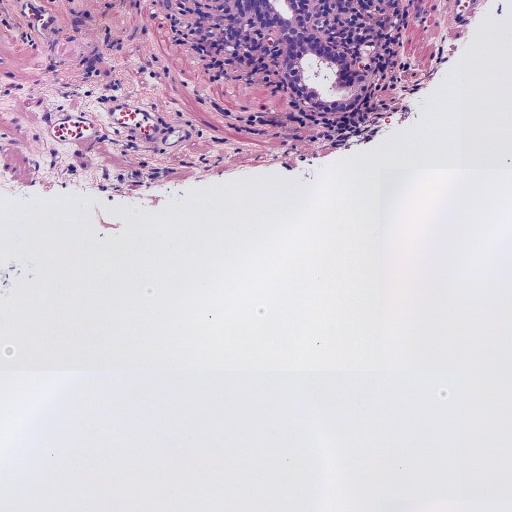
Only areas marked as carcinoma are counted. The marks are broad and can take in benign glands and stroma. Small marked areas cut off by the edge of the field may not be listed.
H&E section of a prostate core biopsy.
Benign prostatic tissue; no carcinoma.